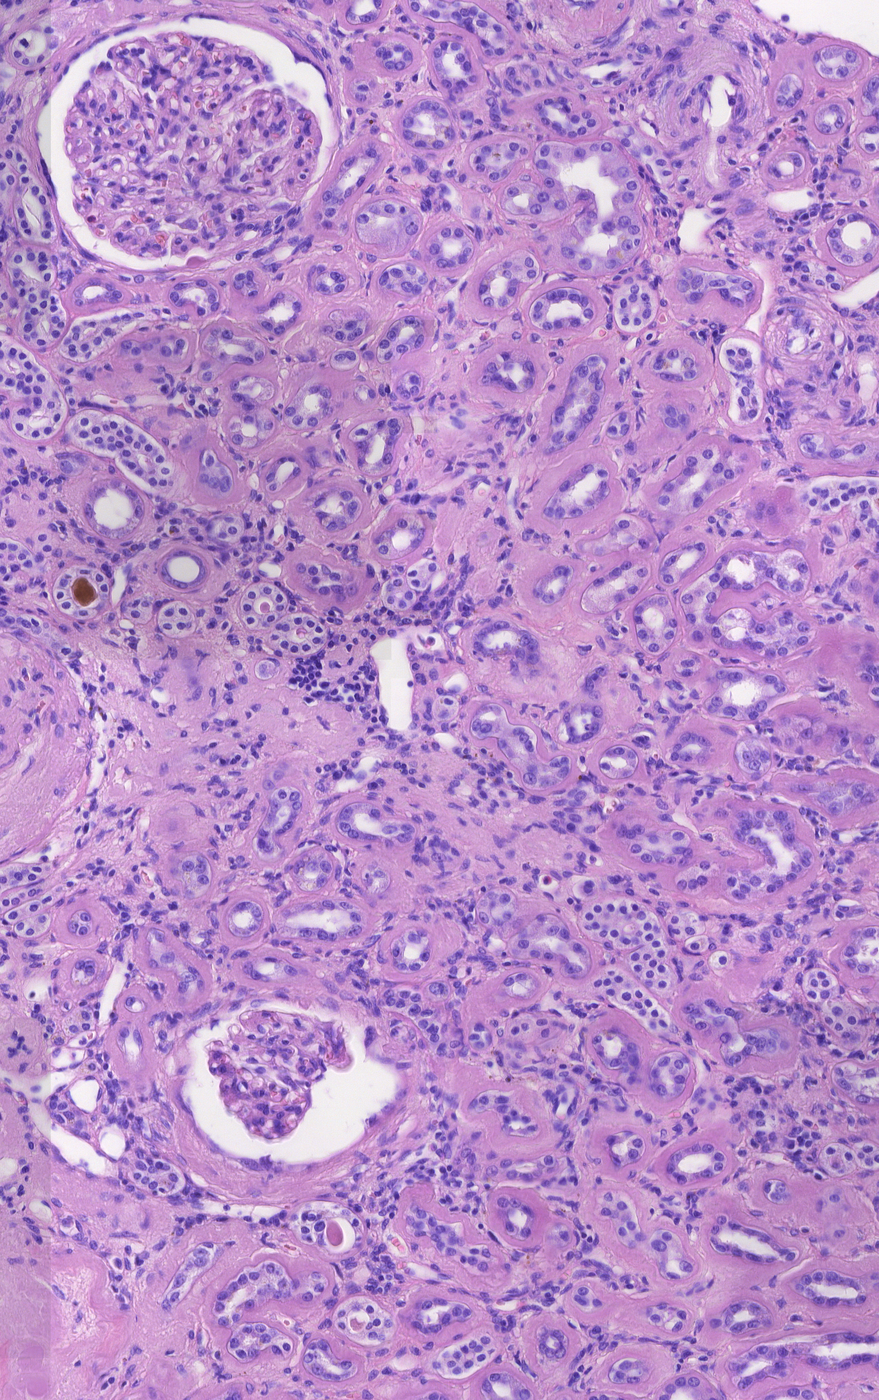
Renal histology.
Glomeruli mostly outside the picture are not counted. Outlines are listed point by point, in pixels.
Sclerosed glomerulus: (0, 636) (0, 862) (38, 840) (69, 810) (86, 772) (77, 691) (56, 653) (cut by the edge)
Normal glomerulus: (47, 68) (25, 110) (33, 168) (78, 259) (127, 274) (190, 273) (296, 241) (347, 140) (339, 82) (259, 21) (144, 11) (92, 27)
Normal glomerulus: (154, 1035) (150, 1112) (164, 1150) (211, 1182) (255, 1197) (289, 1199) (324, 1186) (385, 1141) (424, 1099) (416, 1066) (374, 1015) (320, 992) (219, 990) (187, 1004)
3 glomeruli: 2 normal and 1 sclerosed.